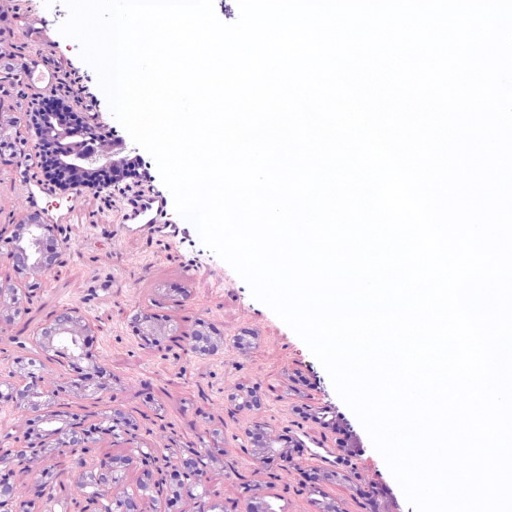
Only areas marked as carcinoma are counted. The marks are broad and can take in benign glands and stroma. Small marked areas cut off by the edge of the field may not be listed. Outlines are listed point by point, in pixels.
Prostate biopsy, hematoxylin and eosin, 10×.
Adenocarcinoma of the prostate, Gleason pattern 4 in about 60% of the tissue.
Pattern 4:
0,62 0,511 292,511 282,492 224,497 245,494 290,447 264,421 262,331 202,324 200,302 175,281 104,325 57,309 64,239 25,185 44,172 31,81